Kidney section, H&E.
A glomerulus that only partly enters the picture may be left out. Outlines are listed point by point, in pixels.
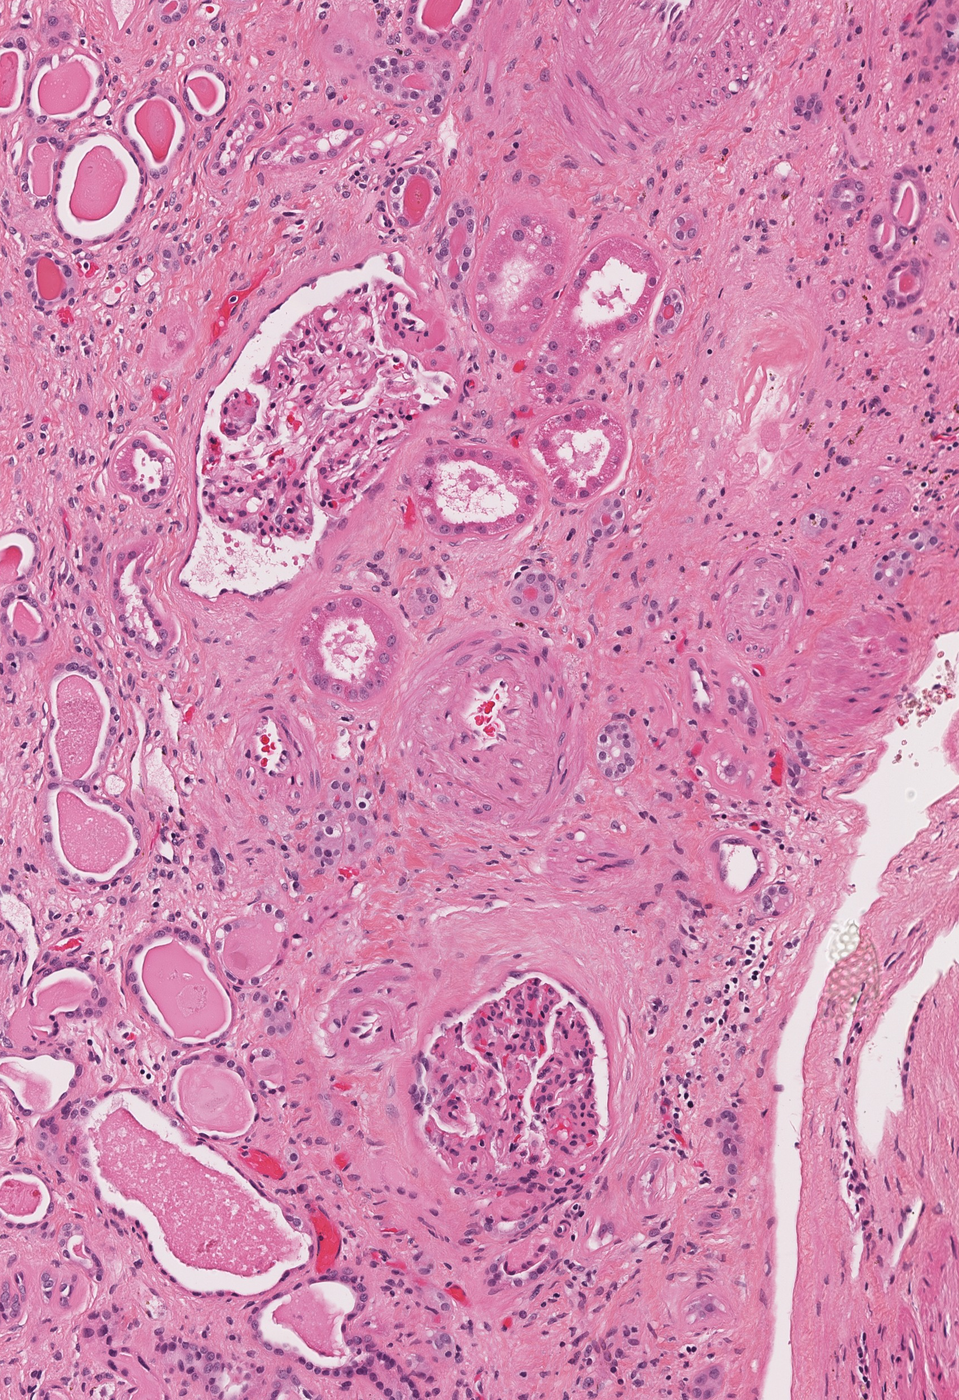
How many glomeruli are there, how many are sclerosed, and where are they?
2 glomeruli, none sclerosed.
Normal:
- (386, 249) (320, 259) (265, 294) (218, 343) (166, 534) (179, 601) (245, 605) (306, 577) (395, 467) (425, 414) (439, 358) (434, 297)
- (550, 969) (459, 1003) (417, 1054) (418, 1187) (468, 1235) (536, 1231) (593, 1199) (627, 1139) (627, 1071) (606, 1008)